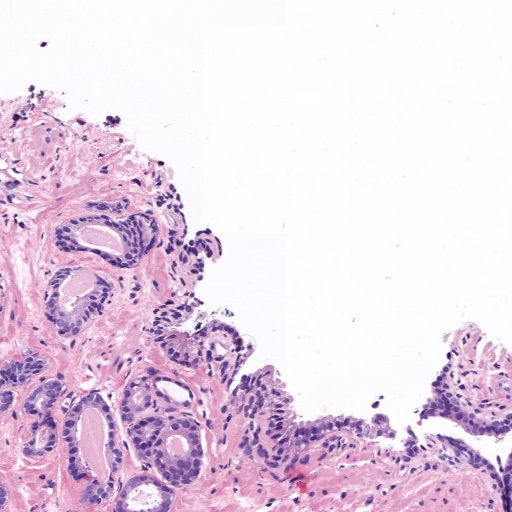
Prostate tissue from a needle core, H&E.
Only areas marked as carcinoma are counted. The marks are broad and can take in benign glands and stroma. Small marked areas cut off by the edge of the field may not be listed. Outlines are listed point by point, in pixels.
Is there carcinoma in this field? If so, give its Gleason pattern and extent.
Yes: adenocarcinoma, Gleason pattern 3.
Pattern 3 in about 25% of the tissue.
Pattern 3:
(197, 391) (184, 381) (140, 371) (124, 382) (116, 404) (88, 390) (60, 416) (55, 409) (64, 391) (61, 376) (43, 382) (26, 399) (19, 392) (0, 391) (0, 511) (11, 505) (4, 476) (7, 458) (41, 456) (70, 448) (67, 466) (72, 474) (93, 478) (90, 504) (117, 504) (120, 511) (168, 511) (178, 490) (207, 471) (206, 423) (191, 411)
(133, 215) (111, 218) (84, 211) (59, 220) (55, 240) (62, 265) (36, 288) (12, 299) (0, 298) (0, 338) (15, 332) (71, 338) (99, 319) (110, 306) (116, 285) (144, 264)